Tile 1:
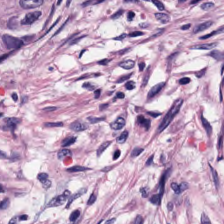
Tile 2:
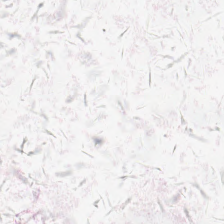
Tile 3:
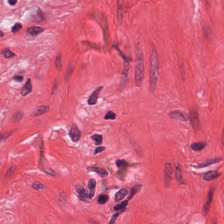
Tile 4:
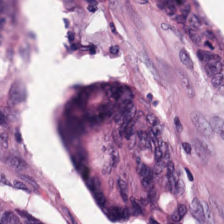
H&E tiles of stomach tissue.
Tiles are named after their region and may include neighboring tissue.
Tile 1: stroma.
Tile 2: mucin.
Tile 3: smooth muscle.
Tile 4: tumor epithelium.